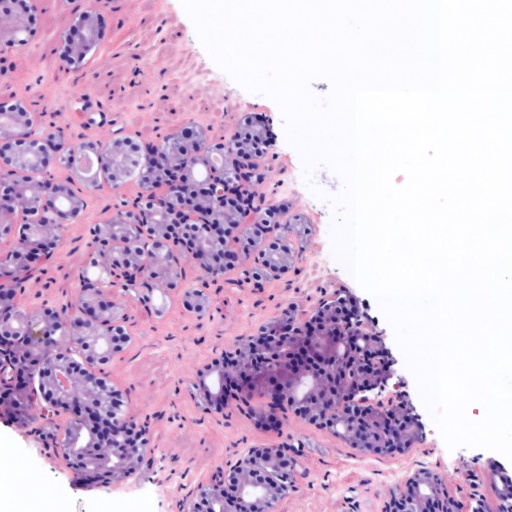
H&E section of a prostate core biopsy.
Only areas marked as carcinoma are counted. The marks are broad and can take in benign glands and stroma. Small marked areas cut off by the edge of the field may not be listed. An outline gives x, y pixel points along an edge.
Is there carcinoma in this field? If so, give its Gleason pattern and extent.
Yes: adenocarcinoma of the prostate, Gleason pattern 4.
Pattern 4 in about 70% of the tissue.
Pattern 4:
(0, 0) (0, 400) (77, 481) (132, 489) (151, 444) (112, 362) (144, 313) (253, 312) (304, 282) (317, 223) (267, 202) (277, 131) (265, 112) (238, 119) (222, 144) (188, 124) (78, 139) (15, 92) (46, 30) (62, 25) (72, 62) (92, 70) (117, 21) (146, 0)
(511, 485) (493, 460) (445, 465) (426, 452) (385, 344) (354, 296) (317, 306) (302, 325) (302, 300) (280, 305) (190, 385) (200, 415) (241, 417) (252, 437) (179, 511) (267, 511) (304, 485) (307, 456) (323, 439) (405, 467) (388, 511) (511, 511)